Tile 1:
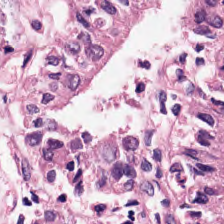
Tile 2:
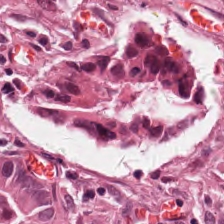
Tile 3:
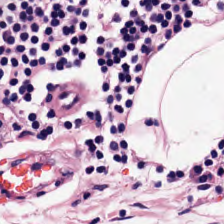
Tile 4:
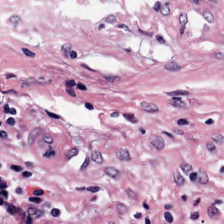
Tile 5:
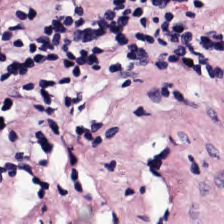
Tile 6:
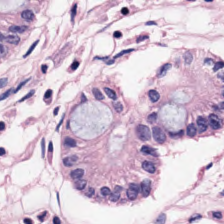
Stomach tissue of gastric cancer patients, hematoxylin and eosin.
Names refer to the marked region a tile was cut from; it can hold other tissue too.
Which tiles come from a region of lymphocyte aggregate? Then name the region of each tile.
Tiles 3 and 5.
Tile 1: tumor epithelium.
Tile 2: tumor epithelium.
Tile 3: lymphocyte aggregate.
Tile 4: stroma.
Tile 5: lymphocyte aggregate.
Tile 6: normal mucosa.